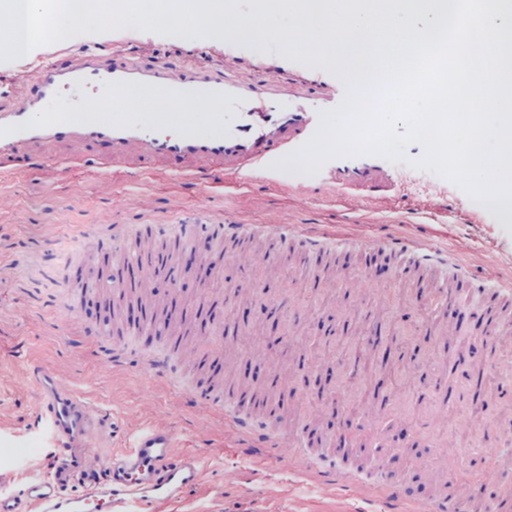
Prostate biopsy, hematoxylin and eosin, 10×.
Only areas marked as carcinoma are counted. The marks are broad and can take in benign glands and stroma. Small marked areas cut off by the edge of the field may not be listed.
No carcinoma. Benign prostate.